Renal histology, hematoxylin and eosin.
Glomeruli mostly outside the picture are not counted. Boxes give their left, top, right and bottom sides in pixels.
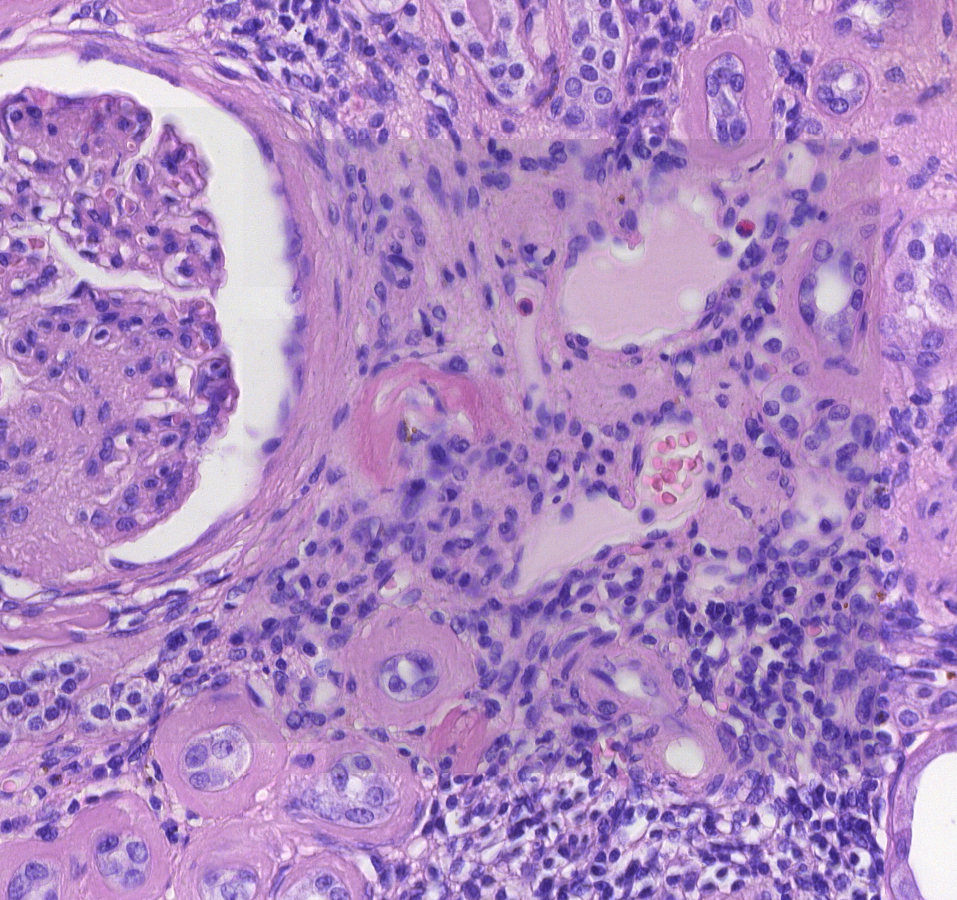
One normal glomerulus.
Normal:
- left=0, top=33, right=332, bottom=632 (cut by the edge)